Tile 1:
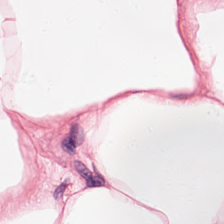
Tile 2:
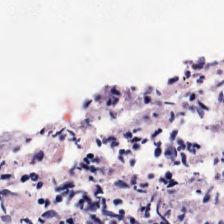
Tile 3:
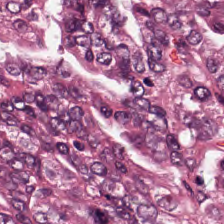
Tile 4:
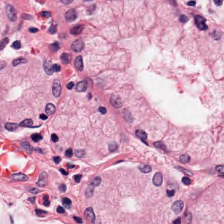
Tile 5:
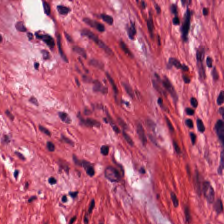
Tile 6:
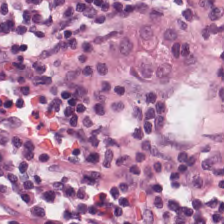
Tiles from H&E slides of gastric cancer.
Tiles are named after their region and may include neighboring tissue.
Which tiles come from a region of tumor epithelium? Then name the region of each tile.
Tile 3.
Tile 1: adipose tissue.
Tile 2: debris.
Tile 3: tumor epithelium.
Tile 4: normal mucosa.
Tile 5: muscle.
Tile 6: lymphocyte aggregate.